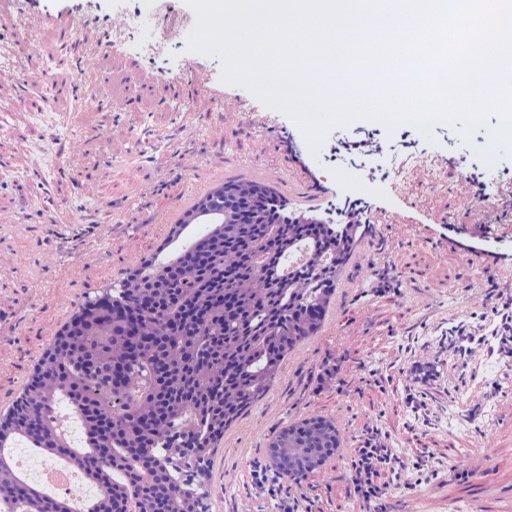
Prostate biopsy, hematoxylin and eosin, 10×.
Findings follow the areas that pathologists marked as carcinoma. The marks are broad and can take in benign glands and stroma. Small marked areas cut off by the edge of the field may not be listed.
Adenocarcinoma, Gleason pattern 4 in about 35% of the tissue.
Cribriform glands are present.